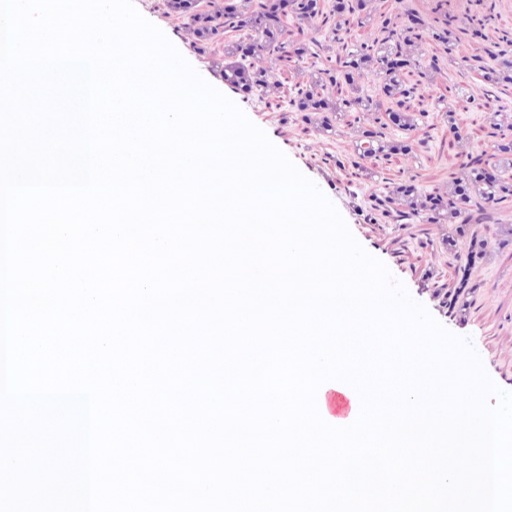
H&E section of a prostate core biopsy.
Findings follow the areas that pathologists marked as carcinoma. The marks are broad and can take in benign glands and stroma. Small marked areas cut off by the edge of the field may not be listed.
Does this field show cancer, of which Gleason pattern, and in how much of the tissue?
Yes: adenocarcinoma, Gleason pattern 5.
Pattern 5 in nearly all of the tissue.